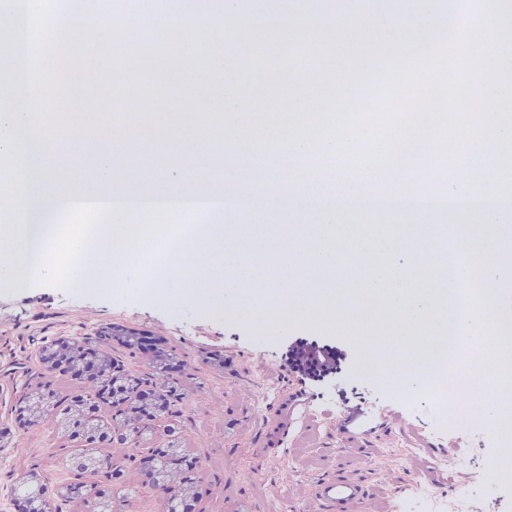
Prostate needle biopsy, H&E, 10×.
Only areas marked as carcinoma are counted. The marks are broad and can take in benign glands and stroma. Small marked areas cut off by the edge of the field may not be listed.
Prostatic adenocarcinoma, Gleason pattern 4 in about 55% of the tissue.
No cribriform glands.